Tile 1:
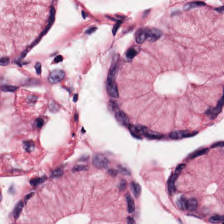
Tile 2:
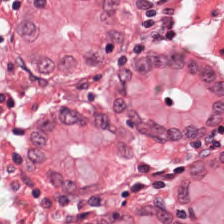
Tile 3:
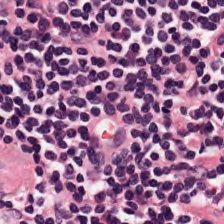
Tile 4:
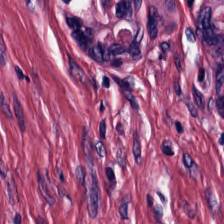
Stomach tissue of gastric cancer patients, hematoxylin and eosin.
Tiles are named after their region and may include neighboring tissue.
Tile 1: normal mucosa.
Tile 2: normal mucosa.
Tile 3: lymphocyte aggregate.
Tile 4: stroma.